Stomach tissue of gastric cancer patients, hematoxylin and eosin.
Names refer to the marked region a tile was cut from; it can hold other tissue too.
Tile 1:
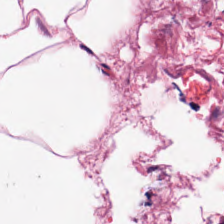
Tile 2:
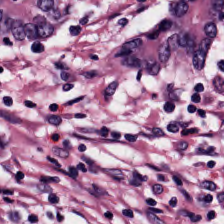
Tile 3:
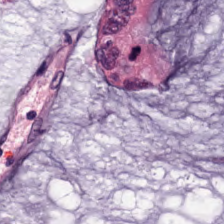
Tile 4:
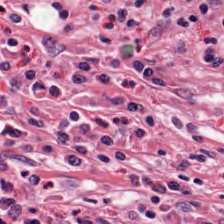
Tile 1: adipose tissue.
Tile 2: stroma.
Tile 3: mucus.
Tile 4: stroma.